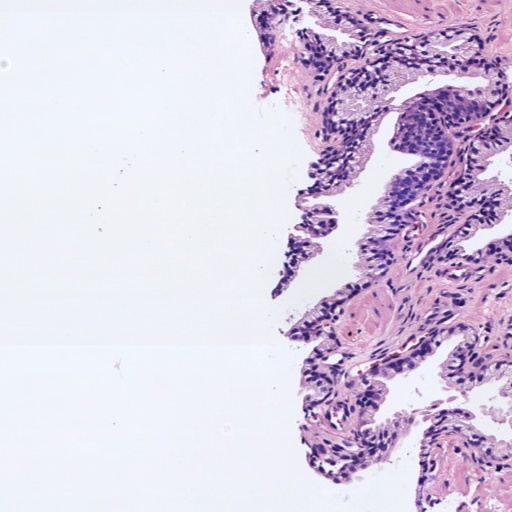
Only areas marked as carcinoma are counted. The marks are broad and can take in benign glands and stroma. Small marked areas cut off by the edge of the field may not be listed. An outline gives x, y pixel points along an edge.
Prostate tissue from a needle core, H&E.
Benign prostatic tissue; no carcinoma.